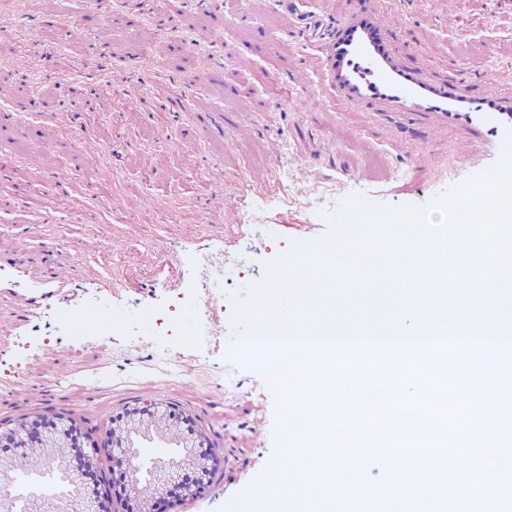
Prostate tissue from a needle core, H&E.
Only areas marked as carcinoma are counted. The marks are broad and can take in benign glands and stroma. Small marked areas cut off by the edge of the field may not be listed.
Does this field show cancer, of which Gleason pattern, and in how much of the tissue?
Benign prostatic tissue; no carcinoma.